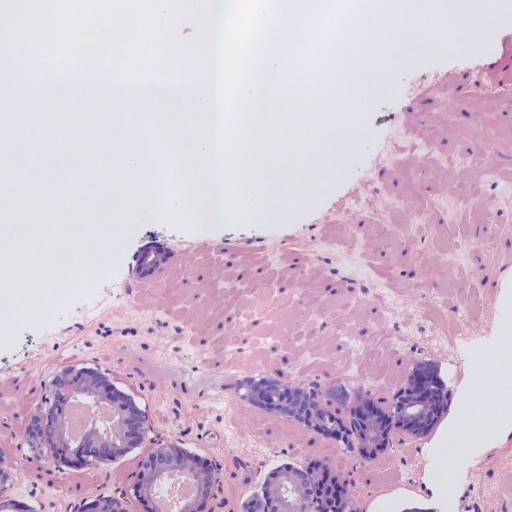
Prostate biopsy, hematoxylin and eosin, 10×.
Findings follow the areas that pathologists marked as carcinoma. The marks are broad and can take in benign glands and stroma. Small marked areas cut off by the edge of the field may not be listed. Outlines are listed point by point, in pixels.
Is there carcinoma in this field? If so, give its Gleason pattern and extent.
Yes: adenocarcinoma, Gleason pattern 3.
Pattern 3 in about 35% of the tissue.
Pattern 3:
450,368 442,355 423,354 340,382 277,368 228,369 216,378 219,399 358,461 357,473 339,483 308,453 281,453 266,474 235,489 212,436 155,430 135,382 108,369 84,369 0,405 0,511 372,511 396,454 445,405